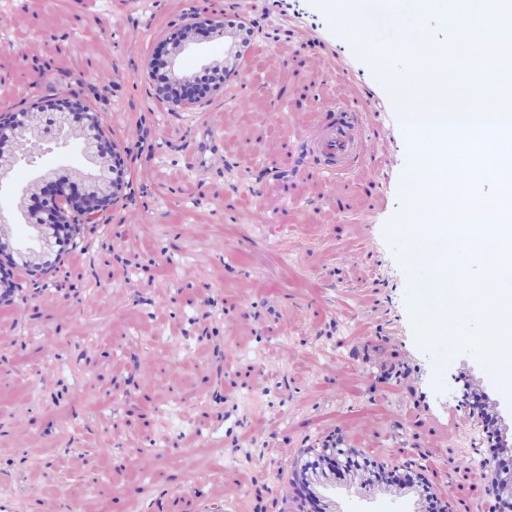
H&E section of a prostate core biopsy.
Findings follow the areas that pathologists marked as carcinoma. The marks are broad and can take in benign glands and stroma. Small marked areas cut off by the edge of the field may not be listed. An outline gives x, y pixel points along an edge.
No carcinoma. Benign prostate.